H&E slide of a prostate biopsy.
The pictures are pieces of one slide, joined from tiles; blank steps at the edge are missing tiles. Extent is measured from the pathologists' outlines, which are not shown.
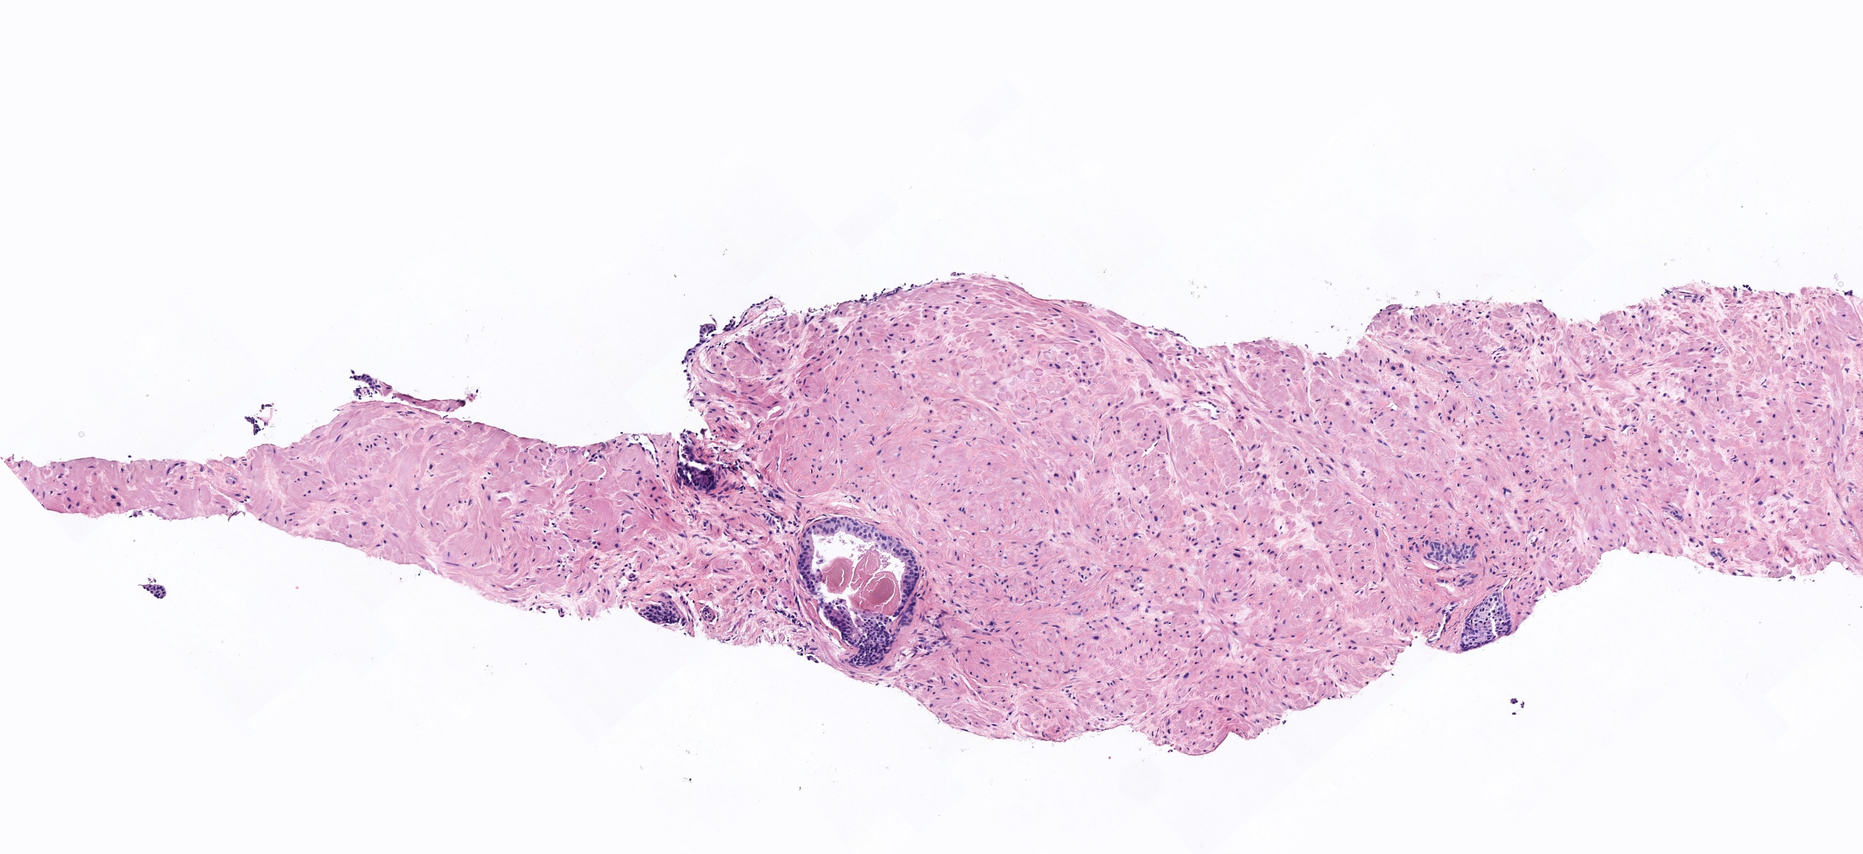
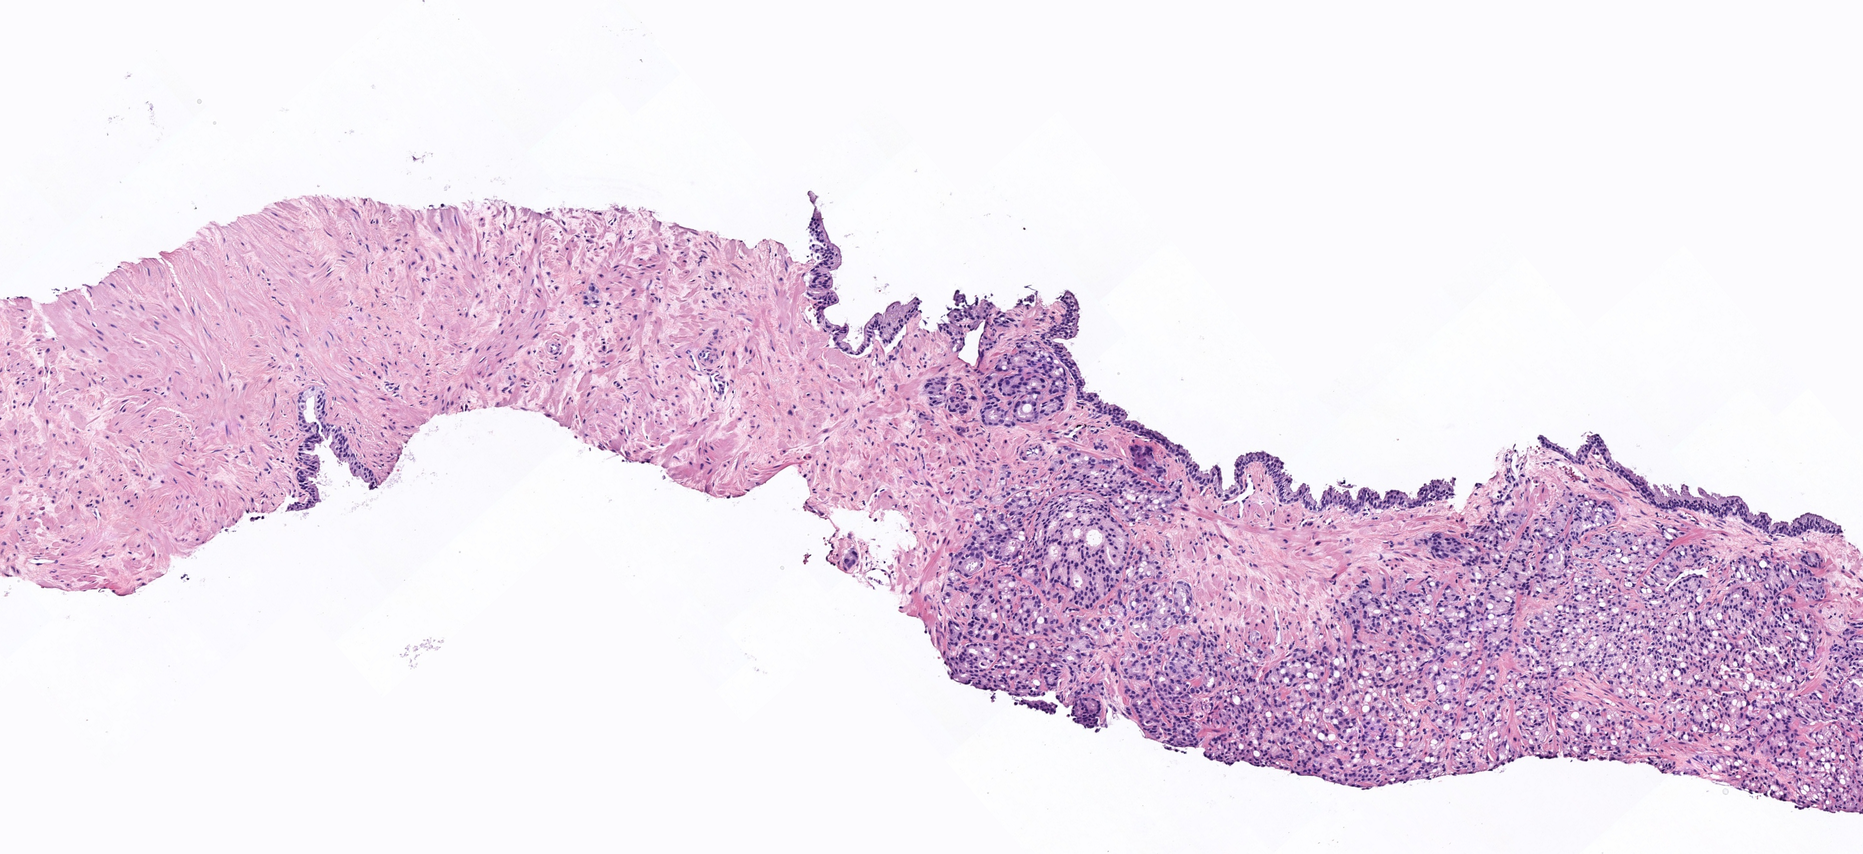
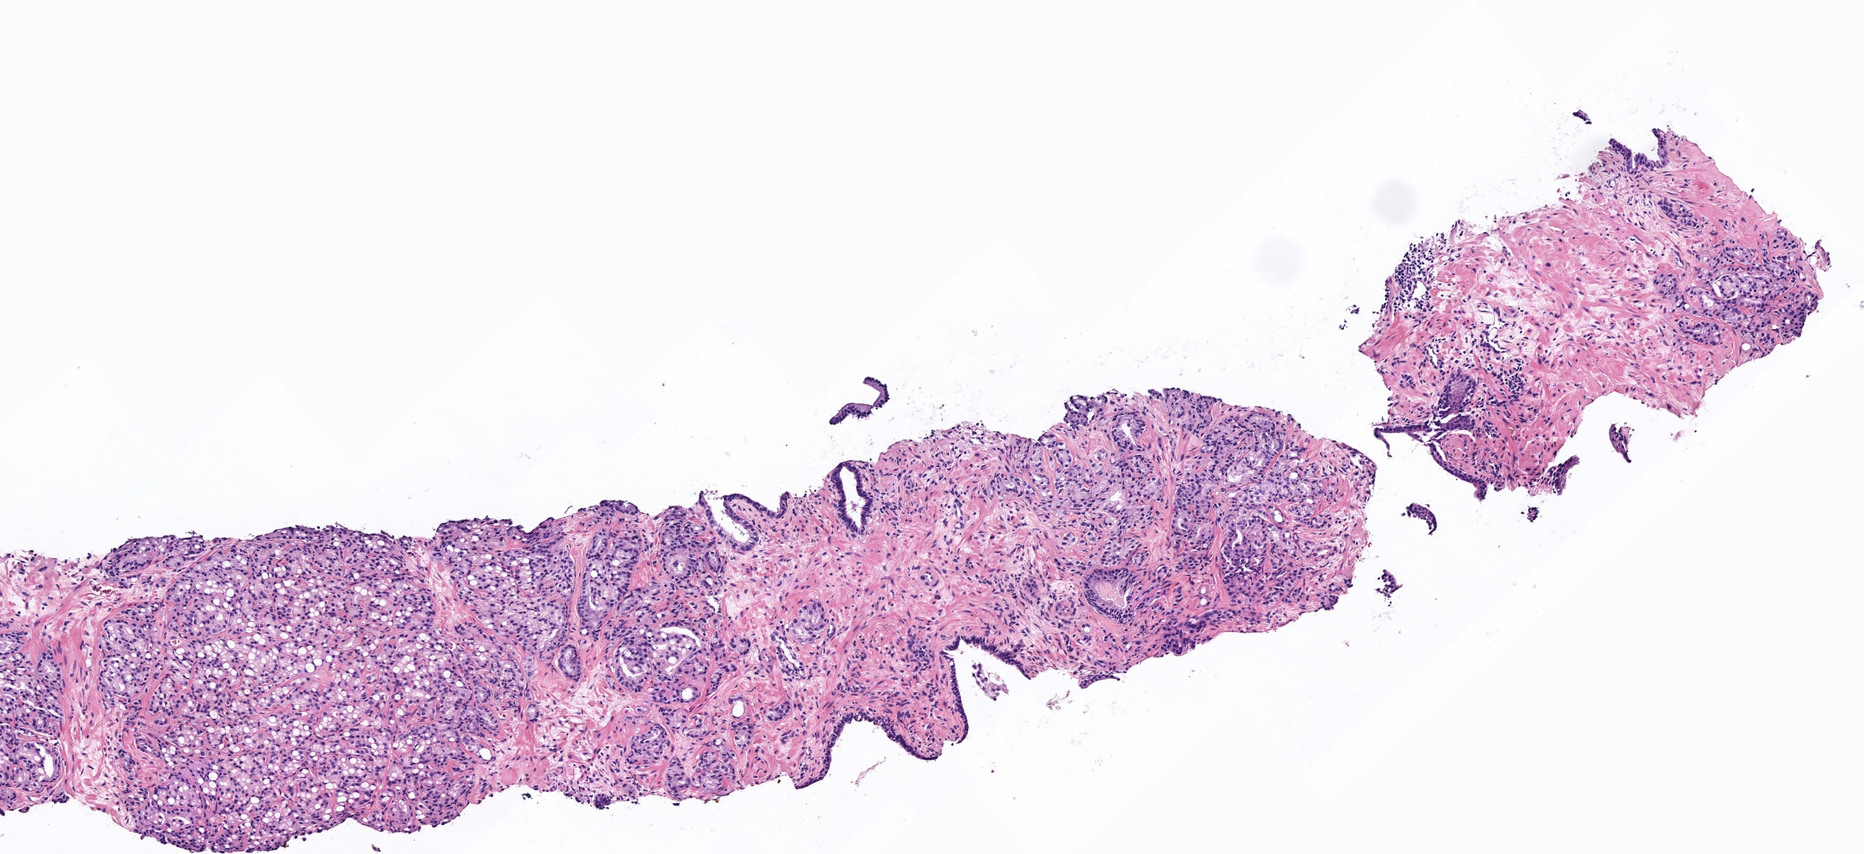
Prostatic adenocarcinoma. The tumor in these pieces is Gleason patterns 4 and 3 and involves about 25% of the tissue.
The biopsy was reported as Gleason score 5+4=9, grade group 5.
Cribriform pattern 4 is present.